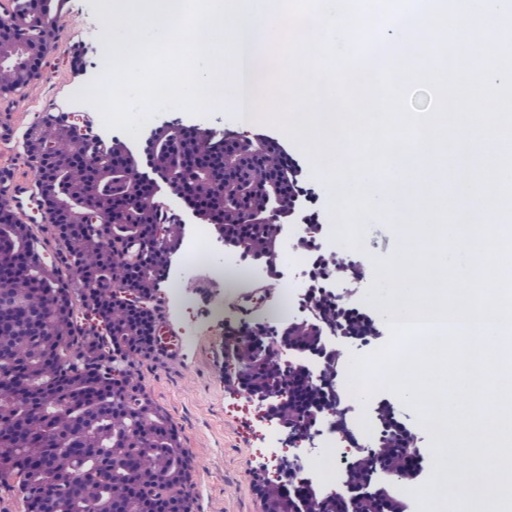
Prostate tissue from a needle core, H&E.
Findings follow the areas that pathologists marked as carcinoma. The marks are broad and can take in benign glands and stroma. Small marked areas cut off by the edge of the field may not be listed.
Adenocarcinoma, Gleason pattern 4 in about 55% of the tissue.
There is a cribriform component.